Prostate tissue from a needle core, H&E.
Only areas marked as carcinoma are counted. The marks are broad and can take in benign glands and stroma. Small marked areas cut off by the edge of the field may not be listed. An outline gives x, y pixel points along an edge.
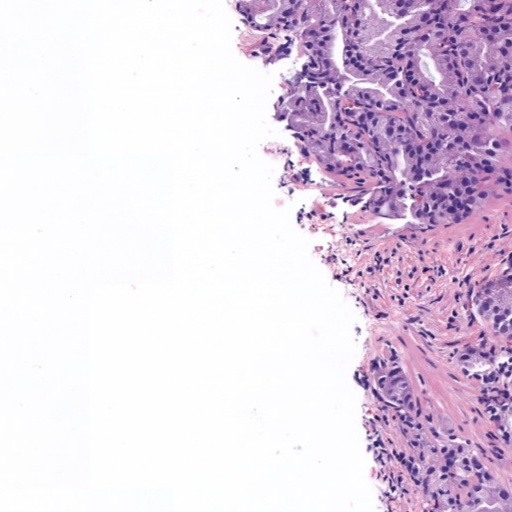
Diagnosis: adenocarcinoma
Gleason pattern 4: about 75% of the tissue
Pattern 4:
229,0 257,45 309,59 300,120 331,201 384,219 511,201 511,0
511,260 459,281 448,343 378,325 360,345 353,383 387,511 511,511